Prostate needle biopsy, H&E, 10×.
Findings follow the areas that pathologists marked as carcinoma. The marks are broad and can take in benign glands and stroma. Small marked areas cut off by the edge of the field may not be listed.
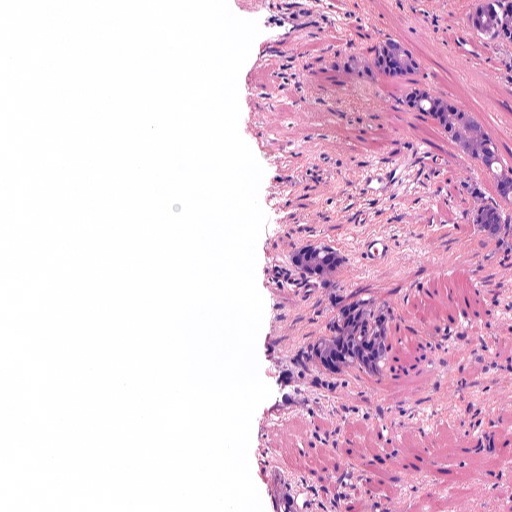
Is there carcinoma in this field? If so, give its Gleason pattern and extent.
Yes: adenocarcinoma of the prostate, Gleason pattern 4.
Pattern 4 in under 5% of the tissue.
Cribriform pattern: absent.